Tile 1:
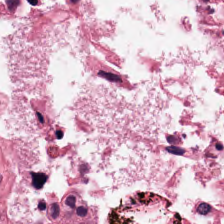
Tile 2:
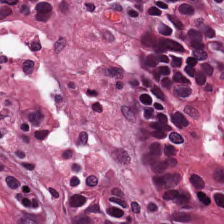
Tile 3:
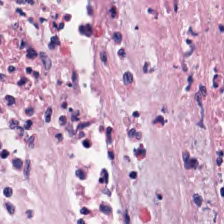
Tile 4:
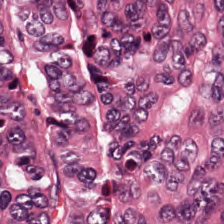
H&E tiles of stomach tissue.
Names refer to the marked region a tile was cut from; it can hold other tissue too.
Tile 1: debris.
Tile 2: tumor epithelium.
Tile 3: debris.
Tile 4: tumor epithelium.